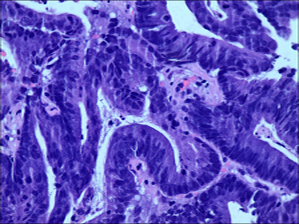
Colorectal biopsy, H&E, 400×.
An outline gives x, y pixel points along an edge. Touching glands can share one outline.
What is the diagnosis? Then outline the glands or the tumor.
Adenocarcinoma.
Tumor:
0,0 0,36 27,90 13,175 0,153 0,223 122,223 137,193 126,166 133,151 167,195 210,181 219,159 178,126 156,73 175,60 217,68 225,96 212,110 186,99 189,130 258,177 298,193 294,69 281,68 278,80 244,79 272,68 275,42 288,37 298,0 186,0 221,39 178,31 165,0 136,0 137,29 113,18 106,38 86,50 77,16
159,223 230,223 228,202 235,201 246,211 252,197 252,213 257,216 257,223 298,223 298,196 283,201 261,188 252,192 233,174 228,174 208,187 193,205 177,204 162,213